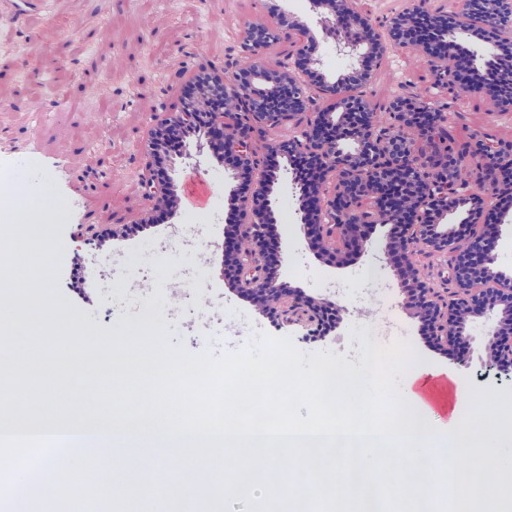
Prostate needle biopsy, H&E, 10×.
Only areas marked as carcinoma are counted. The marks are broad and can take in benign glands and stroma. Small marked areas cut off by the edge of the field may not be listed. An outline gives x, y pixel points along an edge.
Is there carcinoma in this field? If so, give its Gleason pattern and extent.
Benign prostatic tissue; no carcinoma.